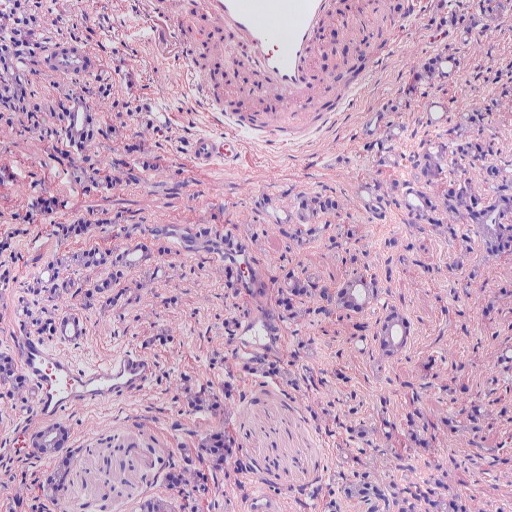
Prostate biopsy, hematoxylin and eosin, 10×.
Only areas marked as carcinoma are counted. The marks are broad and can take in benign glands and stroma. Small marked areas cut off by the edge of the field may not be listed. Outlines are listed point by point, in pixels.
Adenocarcinoma of the prostate, Gleason pattern 5 in about 75% of the tissue.
Pattern 5:
0,0 0,511 50,511 67,449 109,427 161,438 147,499 241,511 241,409 261,393 334,437 325,481 281,511 511,511 504,454 434,455 511,405 511,281 494,278 511,0 462,0 319,175 191,210 251,169 245,148 172,128 131,77